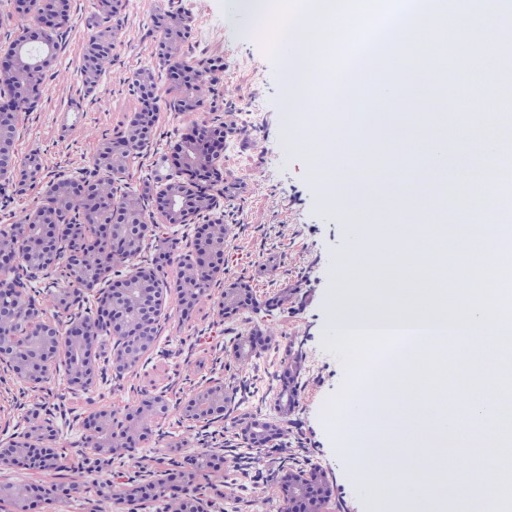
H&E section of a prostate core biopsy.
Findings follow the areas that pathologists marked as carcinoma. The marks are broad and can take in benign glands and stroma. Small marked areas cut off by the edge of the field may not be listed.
Prostatic adenocarcinoma, Gleason pattern 4 in nearly all of the tissue.